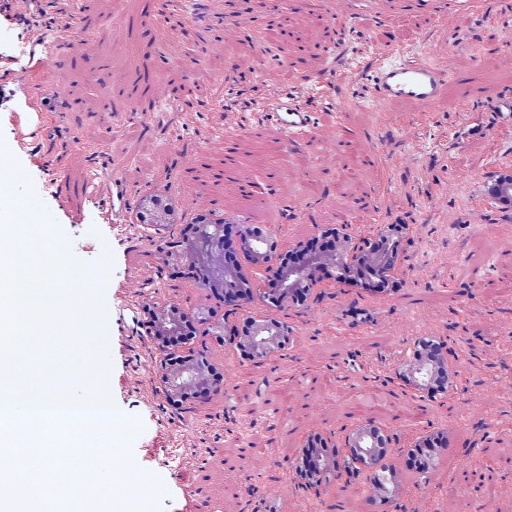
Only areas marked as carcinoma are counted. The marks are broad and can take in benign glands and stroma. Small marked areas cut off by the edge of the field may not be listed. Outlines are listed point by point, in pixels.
Prostate needle biopsy, H&E, 10×.
Diagnosis: adenocarcinoma
Gleason pattern 3: about 30% of the tissue
Pattern 3:
(125, 184) (119, 219) (150, 258) (128, 304) (126, 348) (153, 416) (184, 426) (274, 383) (281, 467) (298, 491) (349, 511) (400, 511) (425, 493) (454, 438) (447, 334) (428, 322) (393, 344) (352, 345) (333, 319) (356, 291) (396, 283) (410, 213) (320, 226) (283, 248) (245, 205) (199, 198) (156, 173)